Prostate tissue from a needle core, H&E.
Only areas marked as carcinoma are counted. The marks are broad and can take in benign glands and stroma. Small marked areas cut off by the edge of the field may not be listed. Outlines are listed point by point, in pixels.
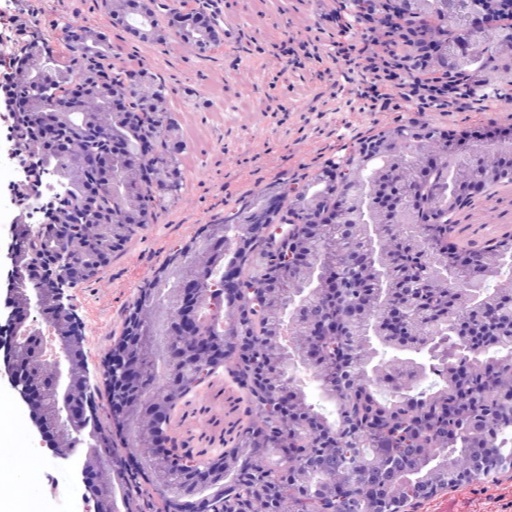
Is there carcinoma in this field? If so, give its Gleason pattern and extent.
Yes: prostatic adenocarcinoma, Gleason pattern 4.
Pattern 4 in nearly all of the tissue.
Cribriform pattern: absent.
Pattern 4:
0,0 24,171 2,299 106,511 410,511 511,473 511,0